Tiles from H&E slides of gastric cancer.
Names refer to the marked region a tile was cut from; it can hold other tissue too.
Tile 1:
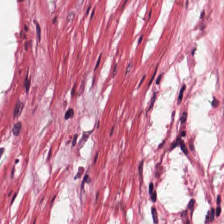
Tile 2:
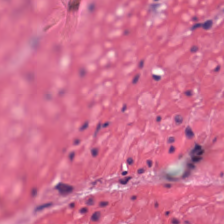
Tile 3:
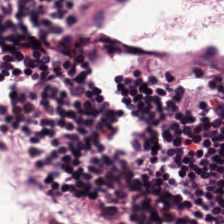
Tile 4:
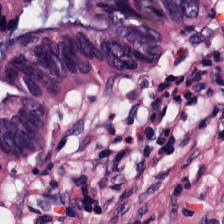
Tile 1: muscle.
Tile 2: muscle.
Tile 3: lymphocyte aggregate.
Tile 4: tumor epithelium.